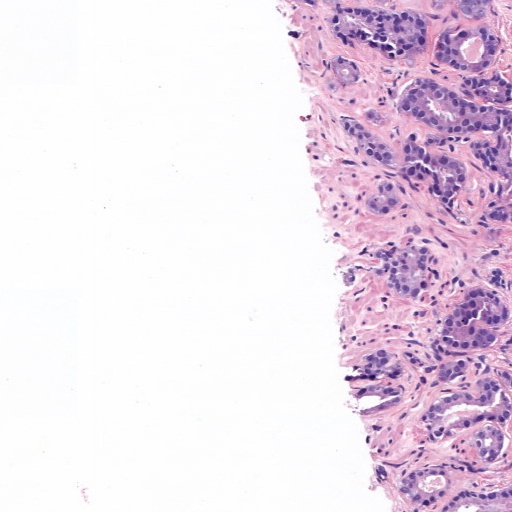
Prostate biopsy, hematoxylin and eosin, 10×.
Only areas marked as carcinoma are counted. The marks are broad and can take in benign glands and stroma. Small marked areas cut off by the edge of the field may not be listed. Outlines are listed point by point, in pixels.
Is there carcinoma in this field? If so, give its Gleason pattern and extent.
Yes: adenocarcinoma of the prostate, Gleason patterns 3 and 4.
Pattern 3 in about 10% and pattern 4 in under 5% of the tissue.
Pattern 3:
498,378 487,375 476,382 471,392 448,391 427,407 419,421 422,441 441,440 456,432 465,432 468,444 459,457 445,466 418,463 405,470 394,490 404,505 435,510 432,507 450,493 457,476 476,464 498,457 501,446 511,440 511,397
Pattern 4:
511,483 482,493 465,489 436,511 511,511